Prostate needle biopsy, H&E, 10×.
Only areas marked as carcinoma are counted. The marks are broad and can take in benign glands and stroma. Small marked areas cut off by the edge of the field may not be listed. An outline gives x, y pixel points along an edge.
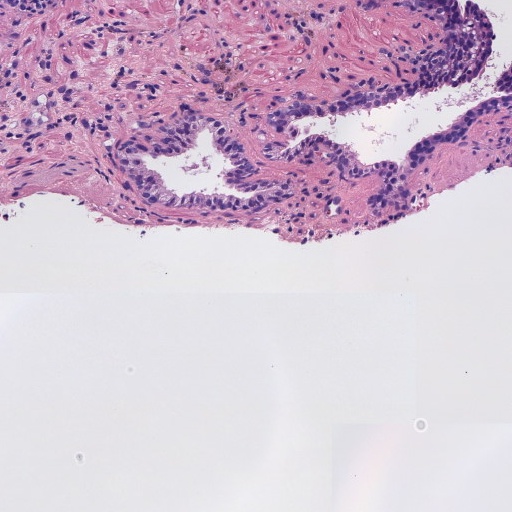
Benign prostatic tissue; no carcinoma.